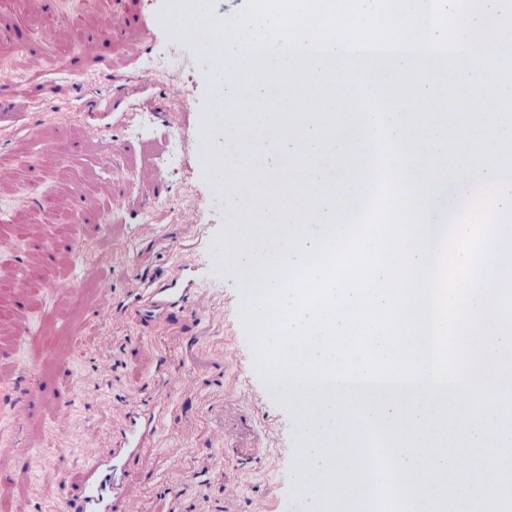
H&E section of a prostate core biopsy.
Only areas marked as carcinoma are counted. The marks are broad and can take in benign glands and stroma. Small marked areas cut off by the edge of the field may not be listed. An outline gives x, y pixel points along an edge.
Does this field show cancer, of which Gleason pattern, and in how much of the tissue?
Benign prostatic tissue; no carcinoma.